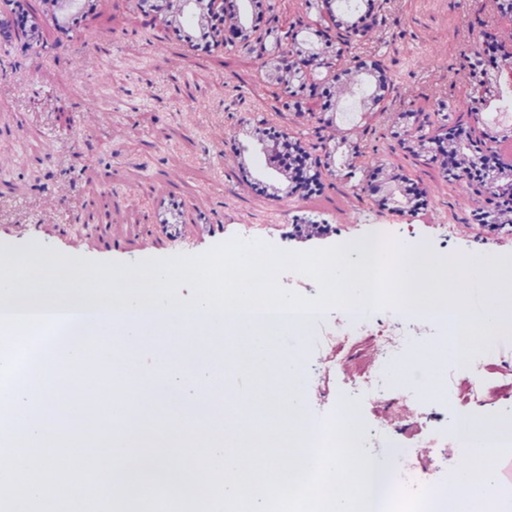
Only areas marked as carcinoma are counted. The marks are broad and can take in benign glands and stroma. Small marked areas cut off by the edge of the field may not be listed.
Prostate biopsy, hematoxylin and eosin, 10×.
Diagnosis: adenocarcinoma of the prostate
Gleason pattern 4: about 55% of the tissue